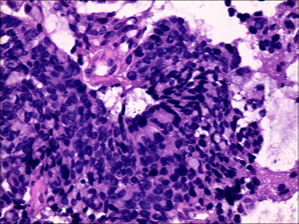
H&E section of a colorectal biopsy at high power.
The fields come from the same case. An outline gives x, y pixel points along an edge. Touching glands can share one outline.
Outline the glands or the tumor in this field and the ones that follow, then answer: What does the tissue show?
Tumor in the picture above:
0,0 0,223 239,223 298,190 298,160 254,161 264,106 251,78 292,85 298,0 269,17 225,0 258,39 256,70 239,65 241,39 213,45 177,16; excluding 50,14 61,15 67,19 76,41 69,54 57,47 49,38 44,27 44,21
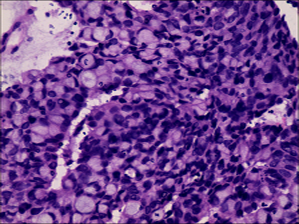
Tumor in the picture above:
52,0 80,31 69,57 0,90 0,223 298,223 298,42 273,0
Colorectal adenocarcinoma.